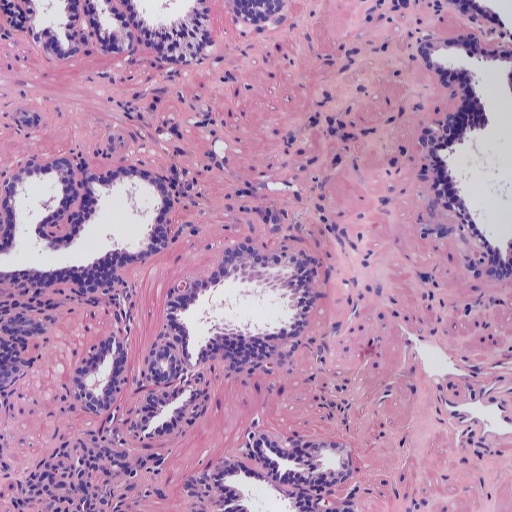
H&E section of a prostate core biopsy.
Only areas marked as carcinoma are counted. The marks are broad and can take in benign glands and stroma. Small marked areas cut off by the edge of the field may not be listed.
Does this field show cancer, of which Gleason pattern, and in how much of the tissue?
Benign prostatic tissue; no carcinoma.